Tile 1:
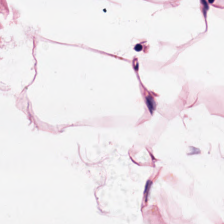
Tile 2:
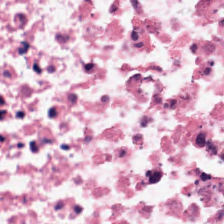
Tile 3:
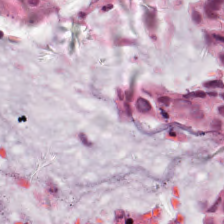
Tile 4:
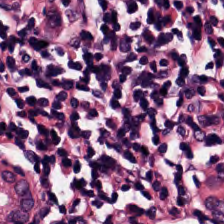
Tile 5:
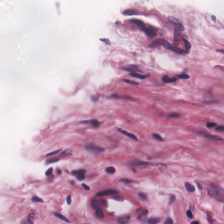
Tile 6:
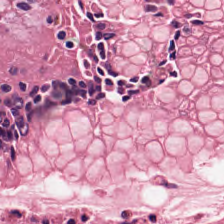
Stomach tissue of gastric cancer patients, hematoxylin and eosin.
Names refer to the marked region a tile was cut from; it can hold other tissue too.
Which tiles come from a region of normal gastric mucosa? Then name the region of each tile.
Tile 6.
Tile 1: adipose tissue.
Tile 2: debris.
Tile 3: mucin.
Tile 4: lymphocyte aggregate.
Tile 5: stroma.
Tile 6: normal gastric mucosa.